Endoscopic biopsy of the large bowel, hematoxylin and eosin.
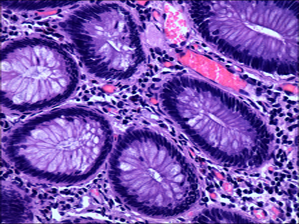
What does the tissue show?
Benign colorectal glands without dysplasia.